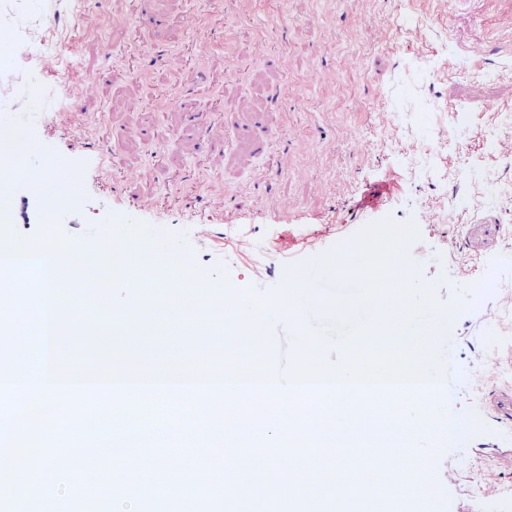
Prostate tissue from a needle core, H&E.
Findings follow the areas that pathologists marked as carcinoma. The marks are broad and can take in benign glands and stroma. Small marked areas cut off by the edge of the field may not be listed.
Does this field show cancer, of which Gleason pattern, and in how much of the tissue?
Benign prostatic tissue; no carcinoma.